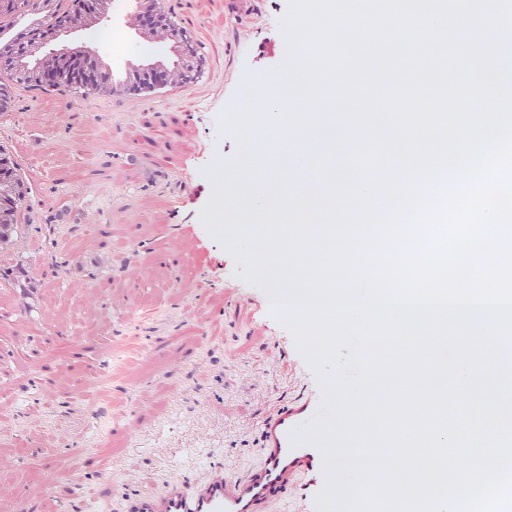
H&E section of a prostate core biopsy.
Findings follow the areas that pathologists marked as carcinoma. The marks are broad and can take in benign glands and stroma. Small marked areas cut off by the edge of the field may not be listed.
Diagnosis: adenocarcinoma of the prostate
Gleason pattern 3: about 15% of the tissue